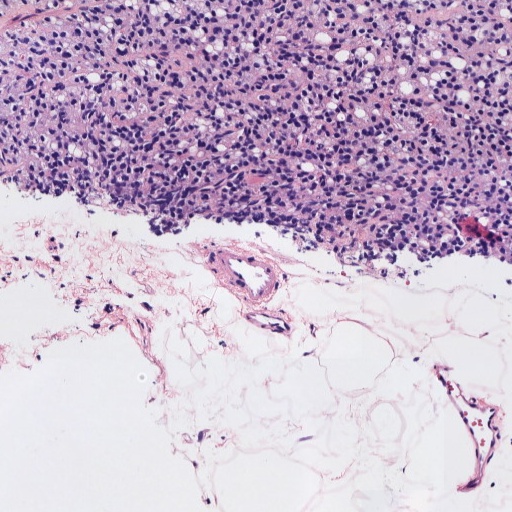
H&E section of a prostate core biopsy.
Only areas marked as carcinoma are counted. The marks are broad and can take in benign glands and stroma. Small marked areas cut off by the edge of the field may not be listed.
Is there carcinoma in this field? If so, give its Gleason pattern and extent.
Yes: adenocarcinoma, Gleason pattern 4.
Pattern 4 in about 75% of the tissue.
No cribriform glands.